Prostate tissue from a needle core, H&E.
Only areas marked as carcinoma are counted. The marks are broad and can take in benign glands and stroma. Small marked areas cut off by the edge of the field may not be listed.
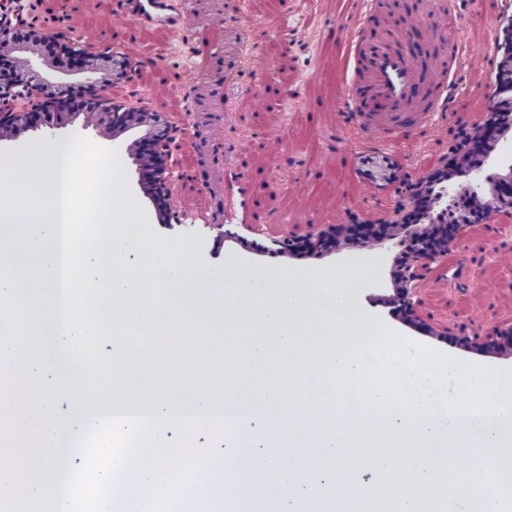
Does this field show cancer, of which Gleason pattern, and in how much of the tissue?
Benign prostatic tissue; no carcinoma.